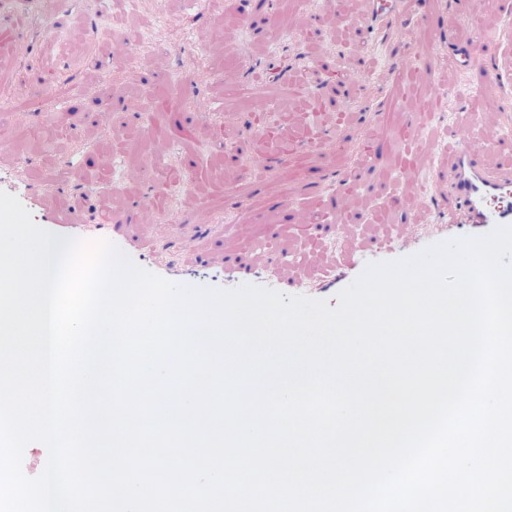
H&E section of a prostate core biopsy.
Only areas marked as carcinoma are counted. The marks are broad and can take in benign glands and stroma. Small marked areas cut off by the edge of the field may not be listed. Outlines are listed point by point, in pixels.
Benign prostatic tissue; no carcinoma.